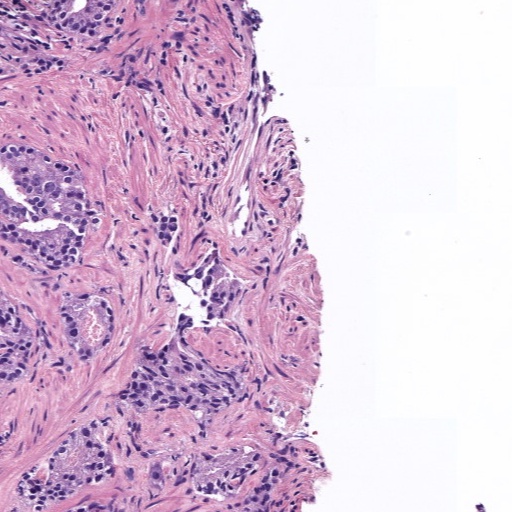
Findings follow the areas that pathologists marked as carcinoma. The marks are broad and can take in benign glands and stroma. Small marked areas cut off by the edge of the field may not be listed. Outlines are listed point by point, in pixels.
Prostate biopsy, hematoxylin and eosin, 10×.
Adenocarcinoma, Gleason pattern 4 in about 20% of the tissue.
Pattern 4:
255,354 214,366 197,352 193,317 178,312 103,390 27,448 8,481 17,511 271,511 297,465 258,438 202,441 211,419 255,389